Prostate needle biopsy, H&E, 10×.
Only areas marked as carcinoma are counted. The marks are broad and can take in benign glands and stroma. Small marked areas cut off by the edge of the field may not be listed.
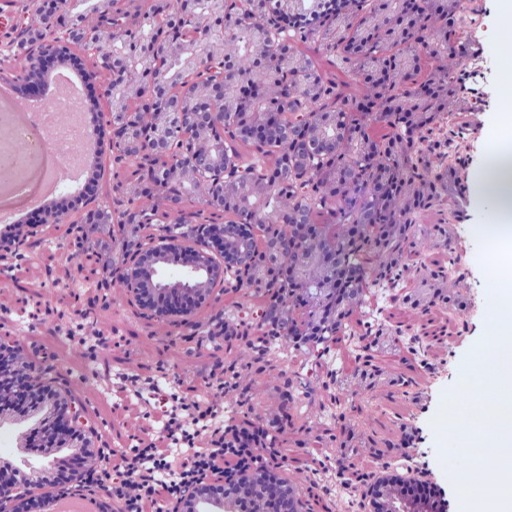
Diagnosis: prostatic adenocarcinoma
Gleason pattern 4: about 35% of the tissue